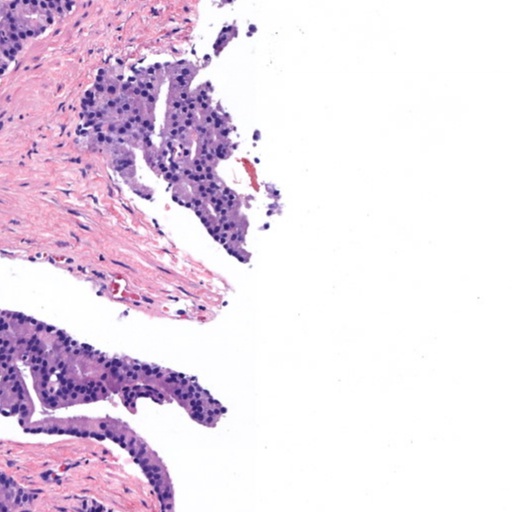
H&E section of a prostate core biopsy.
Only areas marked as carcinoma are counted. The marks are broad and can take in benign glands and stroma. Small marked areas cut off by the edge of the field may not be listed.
Diagnosis: adenocarcinoma of the prostate
Gleason pattern 4: under 5% of the tissue
No cribriform glands.